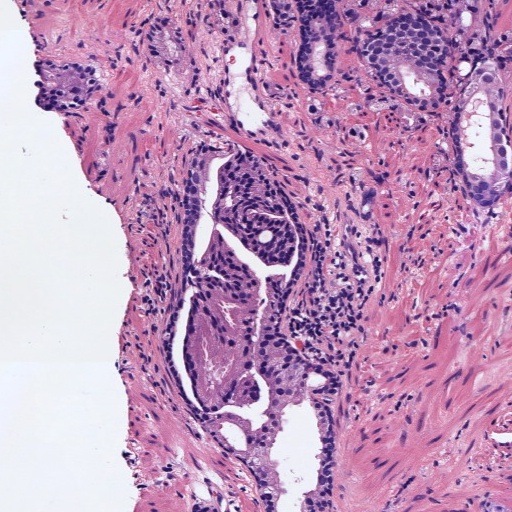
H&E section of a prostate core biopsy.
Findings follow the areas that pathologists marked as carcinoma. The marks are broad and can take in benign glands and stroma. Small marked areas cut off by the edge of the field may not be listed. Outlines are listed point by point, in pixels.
Adenocarcinoma of the prostate, Gleason pattern 4 in about 20% and pattern 3 in under 5% of the tissue.
Cribriform glands are present.
Pattern 4:
223,140 197,158 179,214 168,334 173,398 204,442 240,466 254,511 281,511 290,490 276,445 288,410 309,409 314,476 297,511 332,511 342,484 338,413 347,385 300,346 320,264 296,197 243,143
Pattern 3:
511,457 486,468 460,488 440,511 511,511